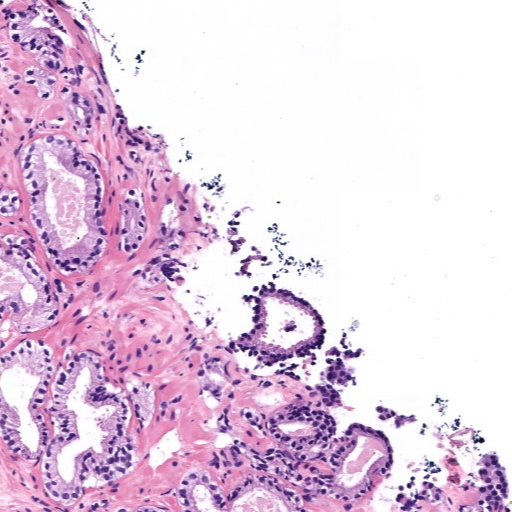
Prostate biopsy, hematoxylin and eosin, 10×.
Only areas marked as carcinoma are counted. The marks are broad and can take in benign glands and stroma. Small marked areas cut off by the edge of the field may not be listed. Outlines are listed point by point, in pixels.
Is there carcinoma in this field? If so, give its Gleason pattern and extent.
Yes: prostatic adenocarcinoma, Gleason pattern 3.
Pattern 3 in about 30% of the tissue.
Pattern 3:
(80, 84) (60, 91) (68, 123) (16, 148) (25, 219) (0, 219) (0, 437) (8, 450) (36, 462) (47, 495) (64, 509) (94, 490) (125, 484) (147, 450) (127, 387) (91, 347) (56, 346) (49, 336) (68, 281) (88, 278) (110, 255) (123, 259) (142, 247) (133, 252) (140, 192) (146, 204) (146, 192) (135, 182) (111, 186) (100, 158) (84, 148) (97, 110)
(174, 494) (173, 511) (314, 511) (308, 500) (286, 481) (260, 471) (242, 479) (228, 493) (215, 477) (201, 468) (191, 468)